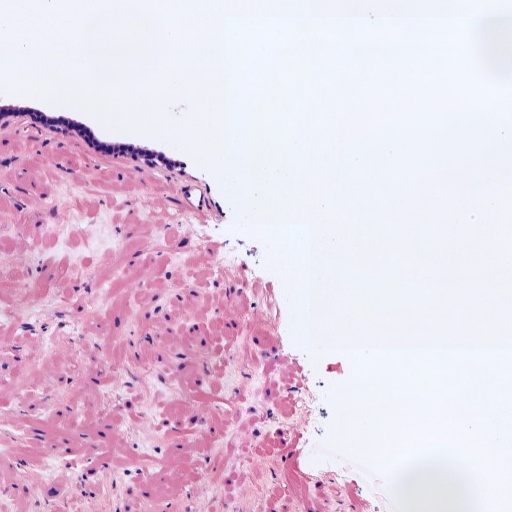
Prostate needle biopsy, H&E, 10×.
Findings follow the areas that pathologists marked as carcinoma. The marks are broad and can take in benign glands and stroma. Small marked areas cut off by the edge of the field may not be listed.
No carcinoma. Benign prostate.